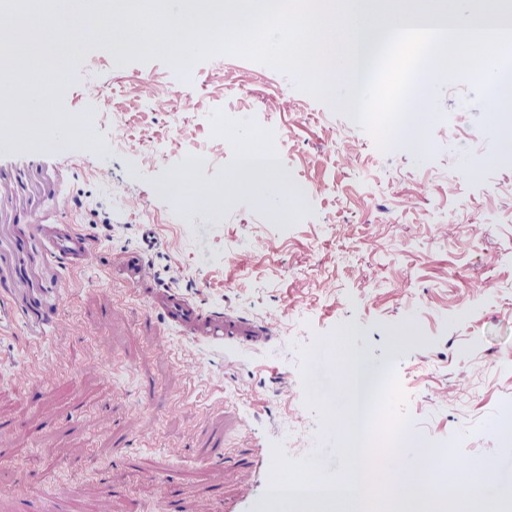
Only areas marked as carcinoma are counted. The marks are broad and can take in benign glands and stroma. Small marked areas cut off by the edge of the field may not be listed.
H&E section of a prostate core biopsy.
Benign prostatic tissue; no carcinoma.